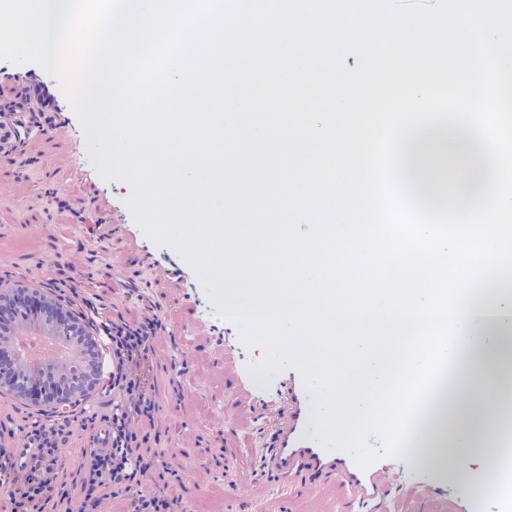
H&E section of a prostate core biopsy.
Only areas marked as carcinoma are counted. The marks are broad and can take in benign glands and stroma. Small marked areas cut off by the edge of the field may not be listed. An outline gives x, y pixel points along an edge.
Benign prostatic tissue; no carcinoma.